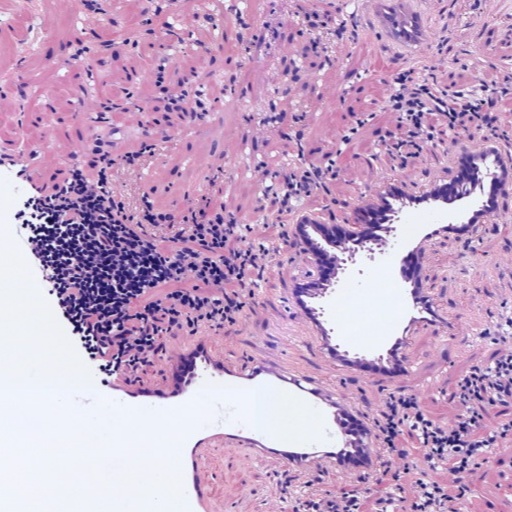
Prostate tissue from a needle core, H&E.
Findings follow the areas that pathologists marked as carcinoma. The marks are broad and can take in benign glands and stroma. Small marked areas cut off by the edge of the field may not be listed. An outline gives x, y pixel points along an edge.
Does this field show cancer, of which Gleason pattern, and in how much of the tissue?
Benign prostatic tissue; no carcinoma.